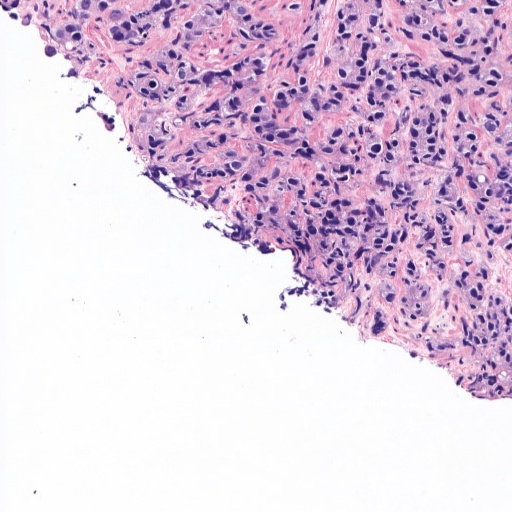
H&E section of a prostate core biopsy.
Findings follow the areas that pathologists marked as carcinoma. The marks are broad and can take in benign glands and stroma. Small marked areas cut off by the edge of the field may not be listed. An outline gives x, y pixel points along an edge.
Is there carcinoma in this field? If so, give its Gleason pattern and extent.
Yes: adenocarcinoma of the prostate, Gleason pattern 5.
Pattern 5 in about 90% of the tissue.
Pattern 5:
66,4 59,52 131,100 193,187 511,395 511,0